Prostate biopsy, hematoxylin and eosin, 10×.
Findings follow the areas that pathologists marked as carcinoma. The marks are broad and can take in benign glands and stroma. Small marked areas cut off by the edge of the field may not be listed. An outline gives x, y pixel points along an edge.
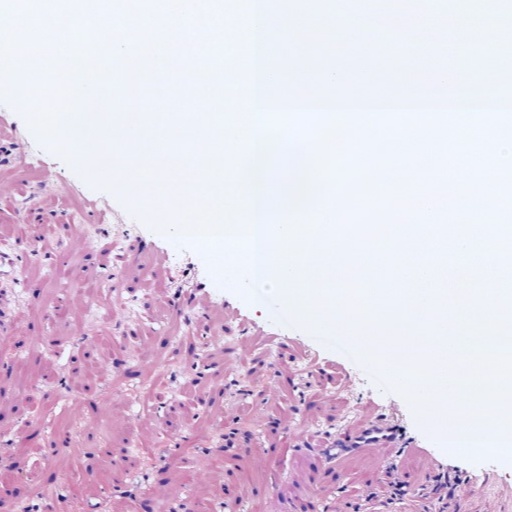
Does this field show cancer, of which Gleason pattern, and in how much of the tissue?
Benign prostatic tissue; no carcinoma.